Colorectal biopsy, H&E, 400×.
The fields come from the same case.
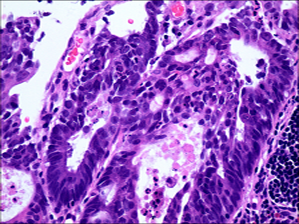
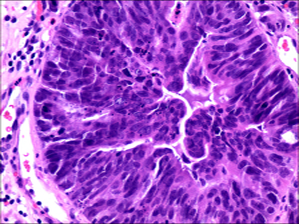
Diagnosis: colorectal adenocarcinoma.